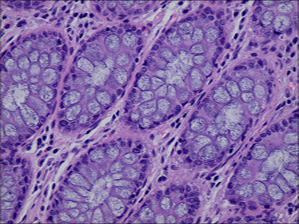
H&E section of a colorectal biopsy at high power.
Diagnosis: normal mucosa.